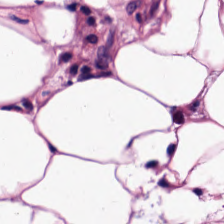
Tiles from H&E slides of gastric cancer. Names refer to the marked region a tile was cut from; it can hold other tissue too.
Tissue type: adipose tissue.
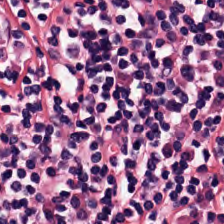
Tissue type: lymphocyte aggregate.
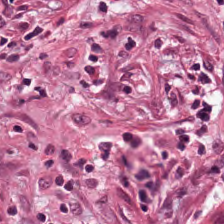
Tissue type: stroma.
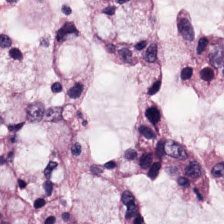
Tissue type: tumor epithelium.
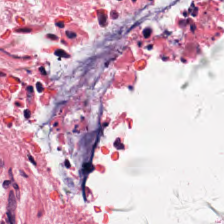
Tissue type: debris.
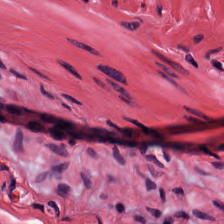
Tissue type: smooth muscle.
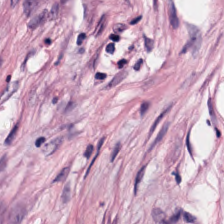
Tissue type: stroma.
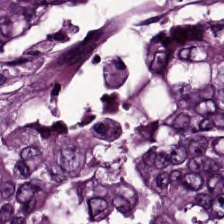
Tissue type: tumor epithelium.